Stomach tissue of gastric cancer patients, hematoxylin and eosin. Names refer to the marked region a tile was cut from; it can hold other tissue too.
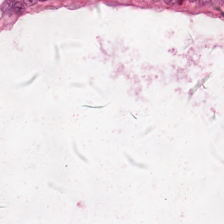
Mucin.